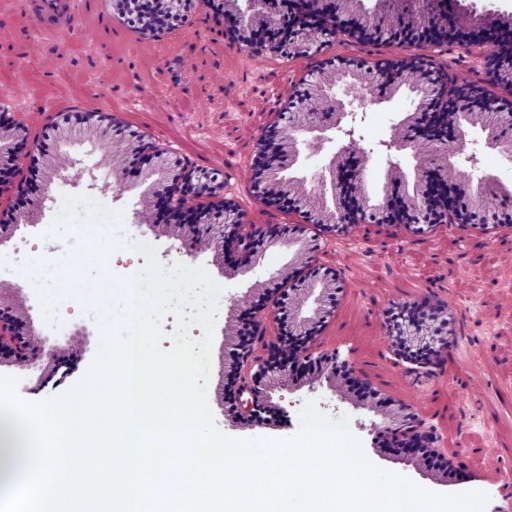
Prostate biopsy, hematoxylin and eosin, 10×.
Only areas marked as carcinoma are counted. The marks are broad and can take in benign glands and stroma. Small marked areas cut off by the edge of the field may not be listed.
No carcinoma. Benign prostate.